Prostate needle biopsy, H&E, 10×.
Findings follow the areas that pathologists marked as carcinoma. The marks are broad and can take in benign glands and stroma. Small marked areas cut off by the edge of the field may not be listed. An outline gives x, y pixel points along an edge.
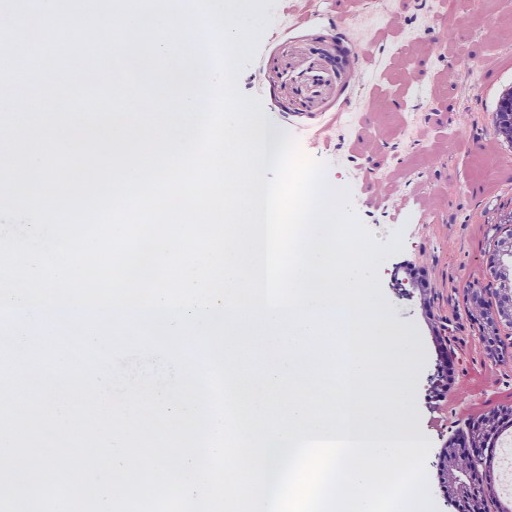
Adenocarcinoma of the prostate, Gleason pattern 3 in about 80% of the tissue.
Pattern 3:
(352, 0) (345, 39) (315, 69) (280, 69) (351, 111) (330, 120) (389, 225) (415, 211) (403, 258) (439, 336) (476, 505) (511, 511) (498, 472) (511, 467) (511, 0)